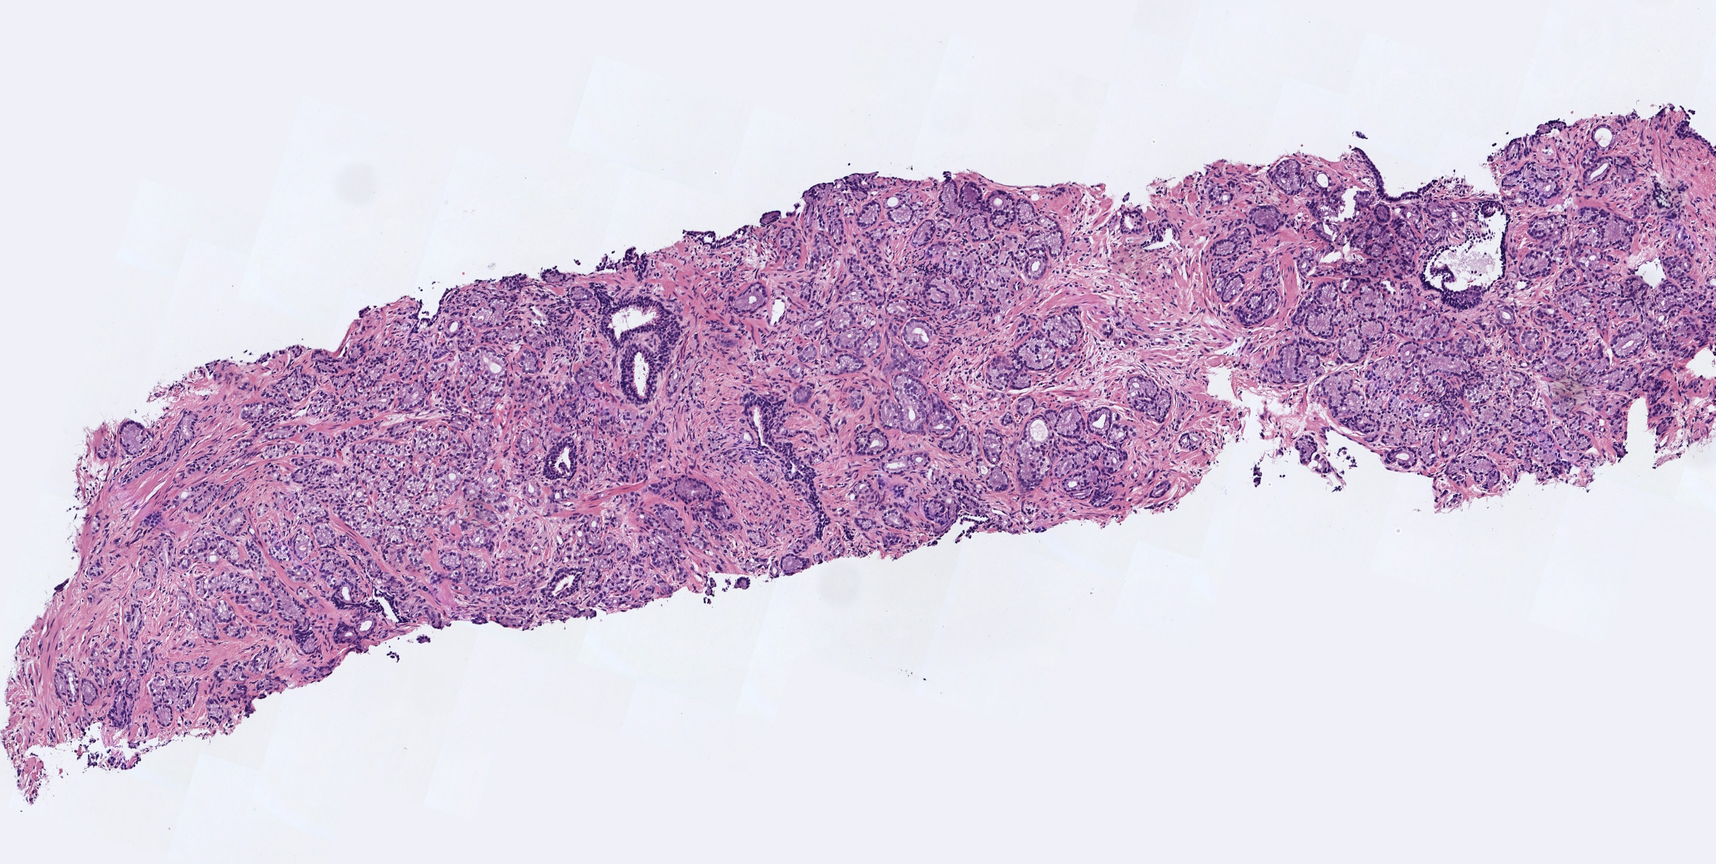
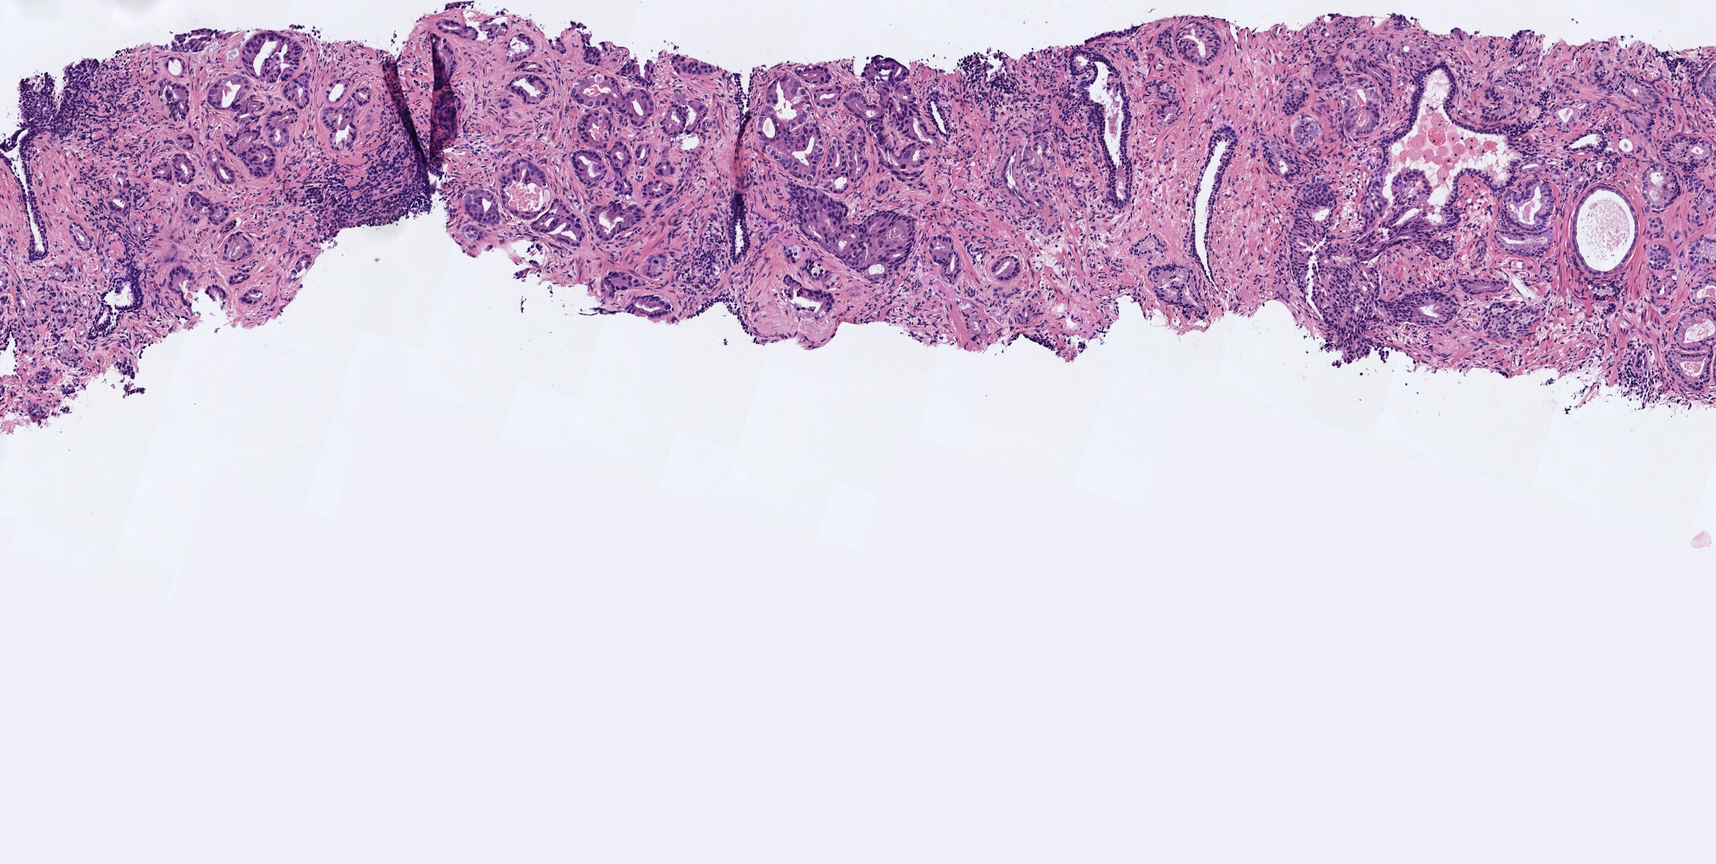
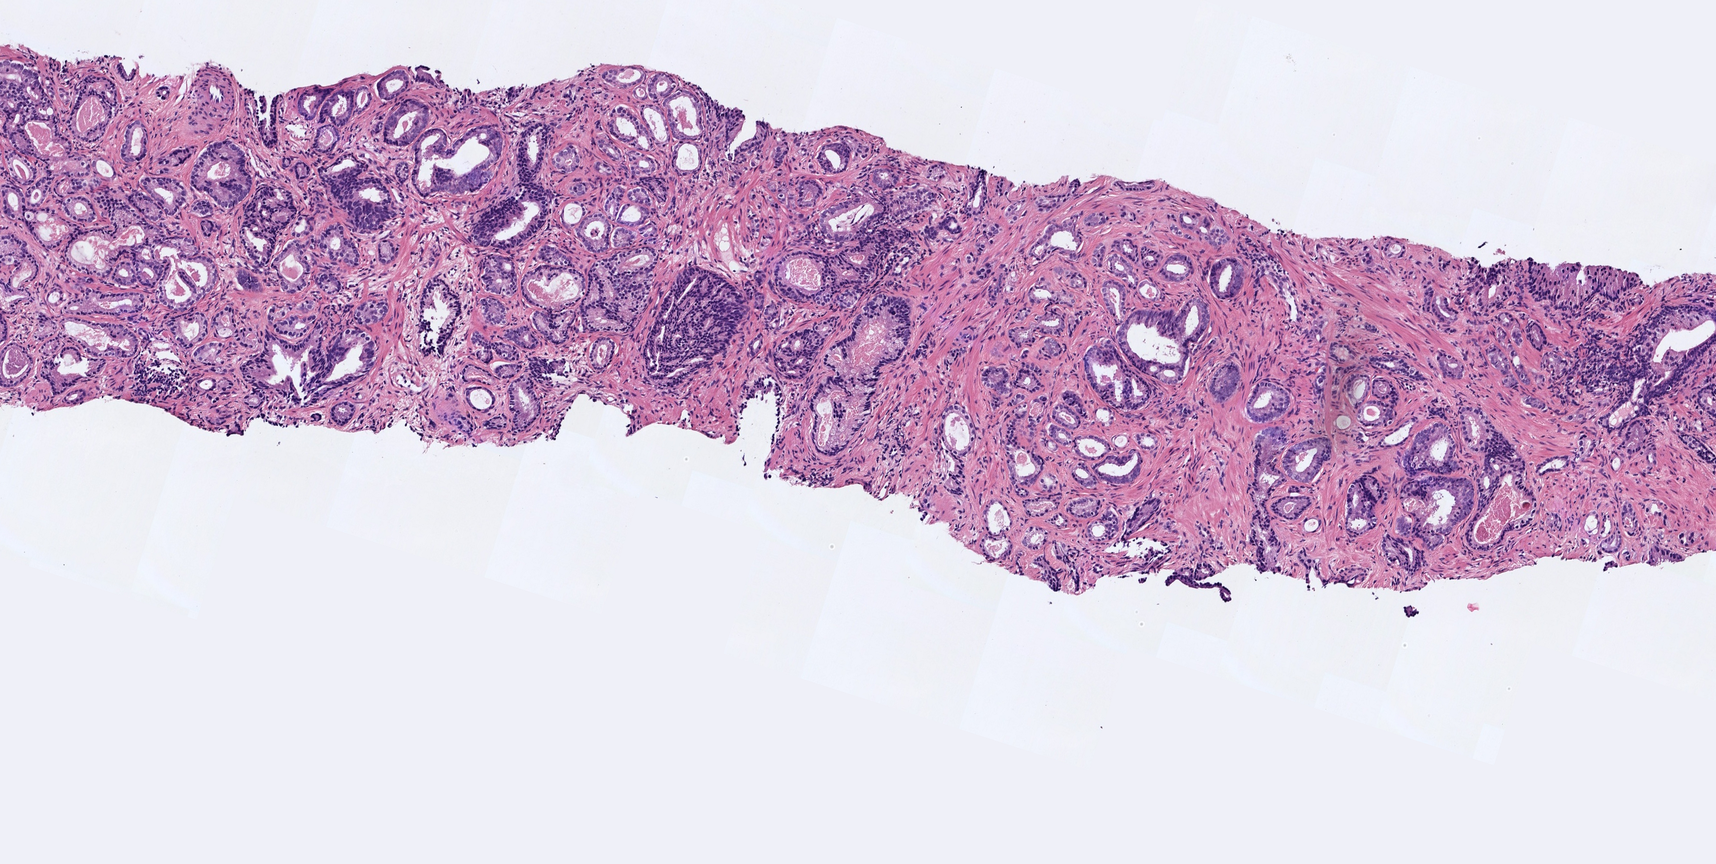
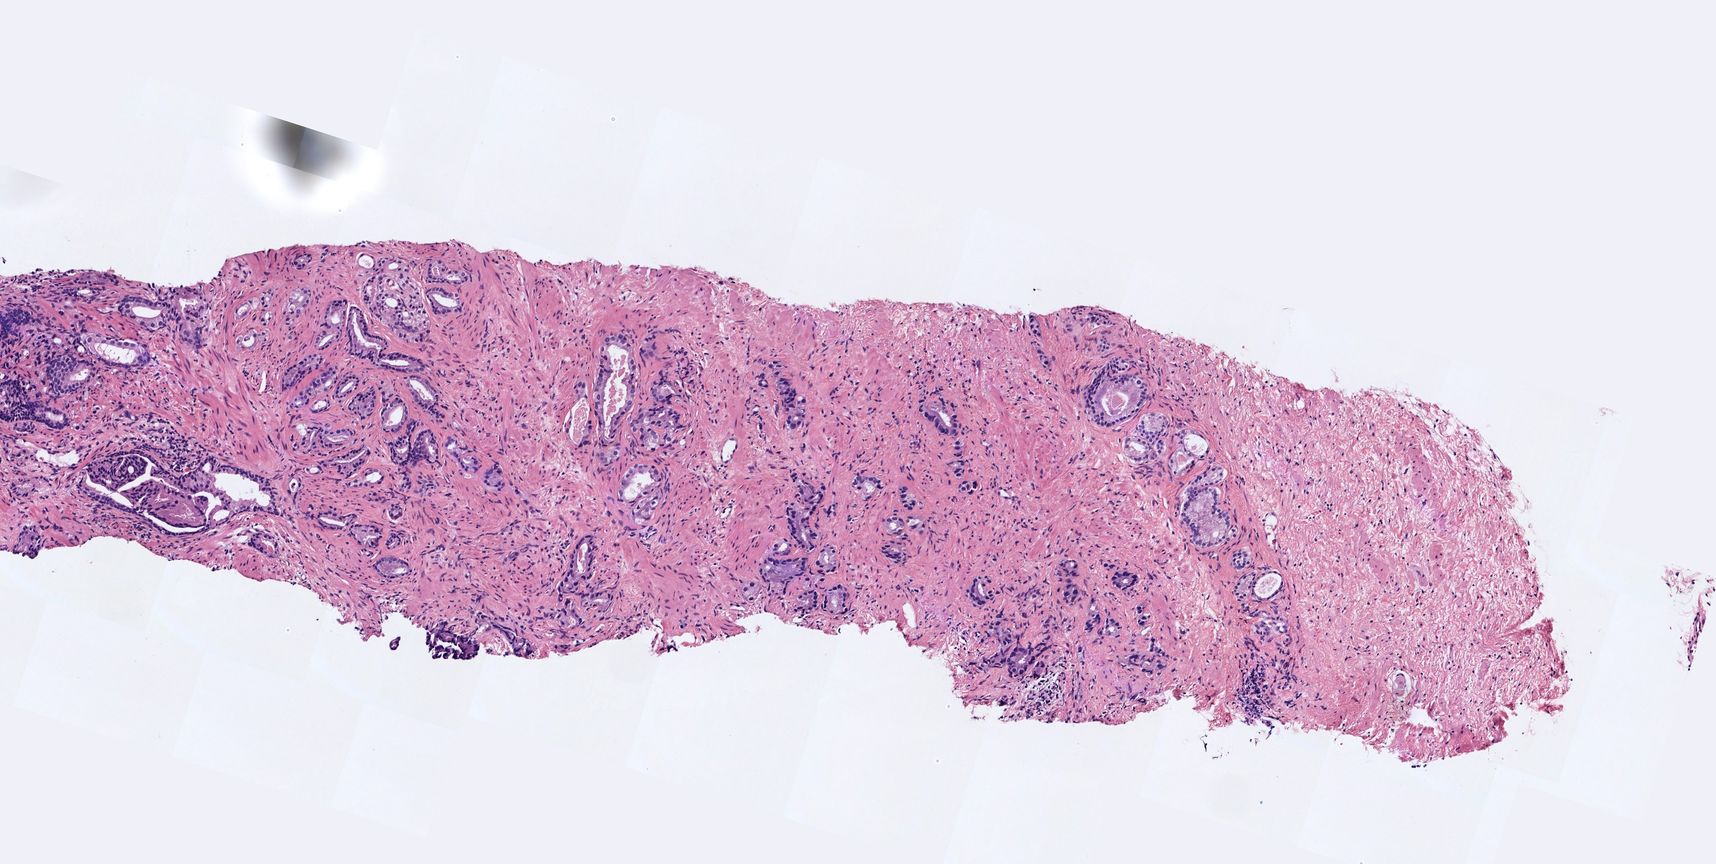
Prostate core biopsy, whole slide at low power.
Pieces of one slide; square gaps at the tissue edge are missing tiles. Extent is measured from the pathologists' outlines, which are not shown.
Prostatic adenocarcinoma, Gleason score 3+4=7, grade group 2.
Carcinoma involves about 15% of the tissue.
Pattern 4 makes up about 40% of the tumor.
Cribriform pattern 4 is present.